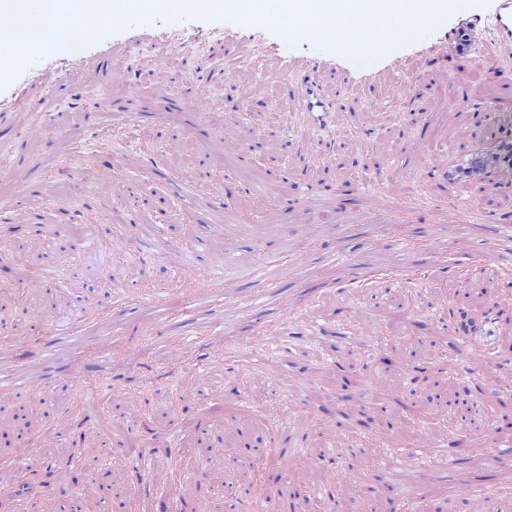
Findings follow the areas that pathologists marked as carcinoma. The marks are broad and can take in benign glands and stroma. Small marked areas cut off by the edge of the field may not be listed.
Prostate needle biopsy, H&E, 10×.
Adenocarcinoma, Gleason pattern 3 in under 5% of the tissue.